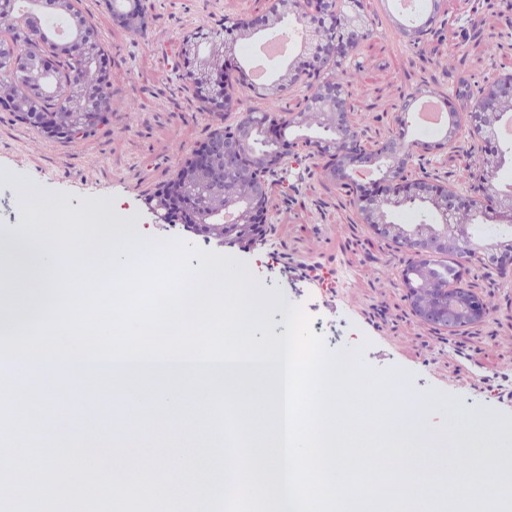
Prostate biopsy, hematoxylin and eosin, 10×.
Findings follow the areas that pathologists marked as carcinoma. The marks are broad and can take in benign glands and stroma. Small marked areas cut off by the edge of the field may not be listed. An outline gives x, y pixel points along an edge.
Diagnosis: adenocarcinoma
Gleason pattern 4: about 55% of the tissue
Gleason pattern 3: under 5% of the tissue
No cribriform glands.
Pattern 4:
0,0 1,102 14,120 58,147 85,142 114,94 110,53 95,20 72,0
182,30 174,52 183,90 222,129 159,175 148,194 151,222 251,256 272,228 272,170 302,153 348,186 356,222 397,259 405,313 444,334 484,322 482,298 511,264 511,71 470,91 450,82 412,88 375,148 339,84 380,39 375,0 272,0
Pattern 3:
378,0 380,17 388,32 395,39 412,45 419,45 431,39 452,16 453,0 428,0 428,10 420,21 404,20 404,12 412,10 416,6 416,0